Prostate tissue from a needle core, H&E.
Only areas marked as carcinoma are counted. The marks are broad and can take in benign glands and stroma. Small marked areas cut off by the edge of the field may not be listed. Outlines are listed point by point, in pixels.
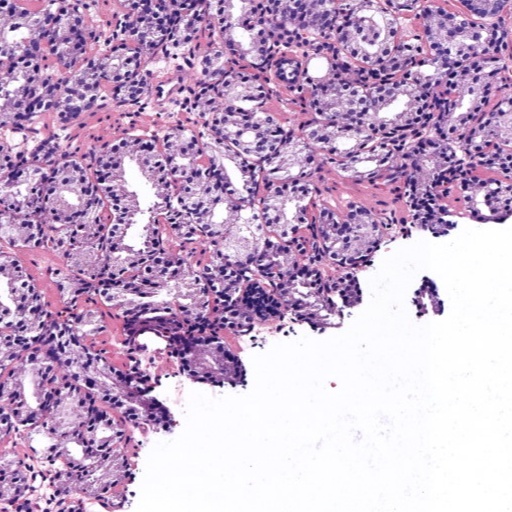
Diagnosis: prostatic adenocarcinoma
Gleason pattern 4: nearly all of the tissue
Pattern 4:
(0, 511) (57, 511) (172, 411) (165, 381) (199, 386) (363, 231) (509, 190) (511, 0) (0, 0)